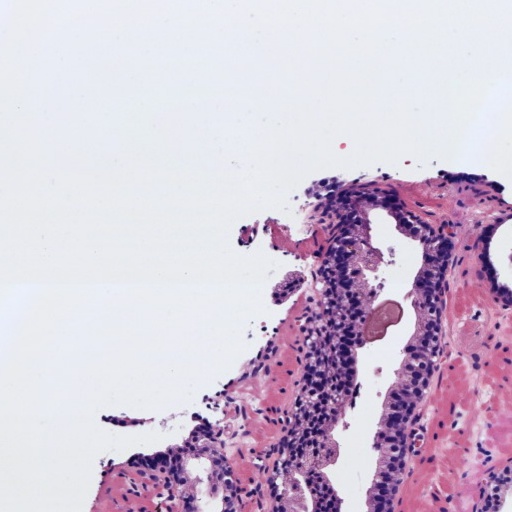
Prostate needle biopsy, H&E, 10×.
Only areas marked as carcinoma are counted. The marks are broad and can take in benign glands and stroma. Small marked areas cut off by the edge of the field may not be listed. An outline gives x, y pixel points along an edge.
No carcinoma. Benign prostate.